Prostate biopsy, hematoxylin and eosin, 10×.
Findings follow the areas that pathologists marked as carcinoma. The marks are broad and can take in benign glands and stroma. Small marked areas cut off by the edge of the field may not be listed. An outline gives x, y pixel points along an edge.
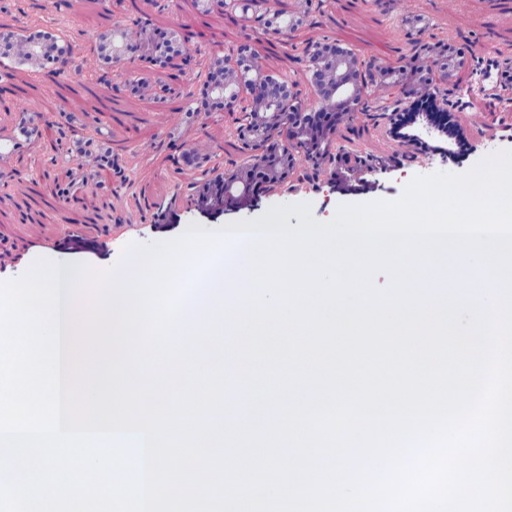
Diagnosis: adenocarcinoma
Gleason pattern 4: nearly all of the tissue
No cribriform glands.
Pattern 4:
(0, 240) (144, 240) (511, 108) (511, 0) (0, 0)